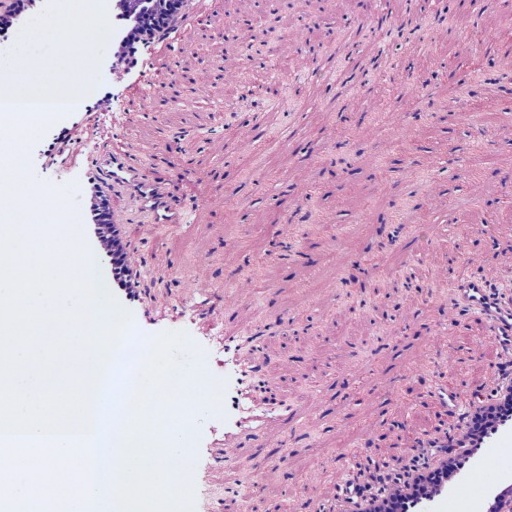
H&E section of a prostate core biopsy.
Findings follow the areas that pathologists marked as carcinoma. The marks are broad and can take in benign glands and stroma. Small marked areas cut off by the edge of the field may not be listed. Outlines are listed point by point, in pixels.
No carcinoma. Benign prostate.